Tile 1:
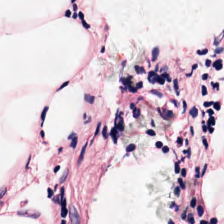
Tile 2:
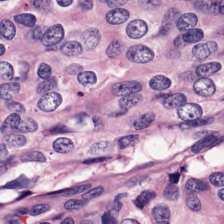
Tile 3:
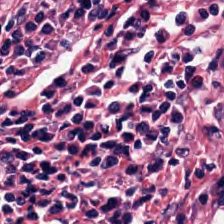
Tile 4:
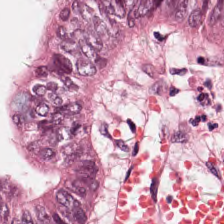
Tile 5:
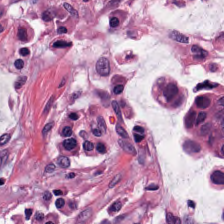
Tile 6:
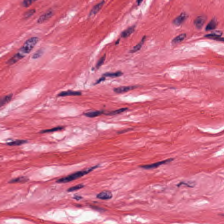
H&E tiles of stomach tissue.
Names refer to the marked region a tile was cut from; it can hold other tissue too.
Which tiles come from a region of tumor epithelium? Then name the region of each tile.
Tiles 2, 4 and 5.
Tile 1: adipose tissue.
Tile 2: tumor epithelium.
Tile 3: lymphocyte aggregate.
Tile 4: tumor epithelium.
Tile 5: tumor epithelium.
Tile 6: muscle.